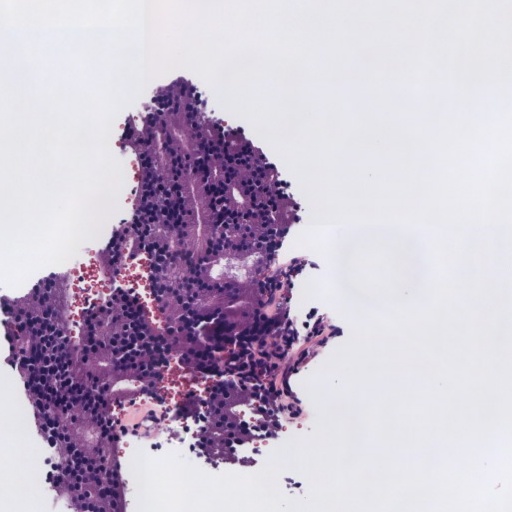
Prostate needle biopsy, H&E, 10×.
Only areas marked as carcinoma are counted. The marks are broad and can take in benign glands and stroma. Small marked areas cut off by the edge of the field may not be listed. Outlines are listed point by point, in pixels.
Adenocarcinoma of the prostate, Gleason pattern 4 in about 75% of the tissue.
Cribriform glands are present.
Pattern 4:
181,79 157,95 132,136 143,182 131,211 130,257 145,249 153,257 161,328 147,325 134,301 110,296 80,310 73,346 62,285 52,275 35,280 12,307 32,419 58,454 60,474 83,511 121,511 109,418 123,401 160,404 174,362 209,395 201,460 227,465 244,442 277,426 268,385 293,330 282,322 284,280 271,260 292,223 292,202 268,166 205,118